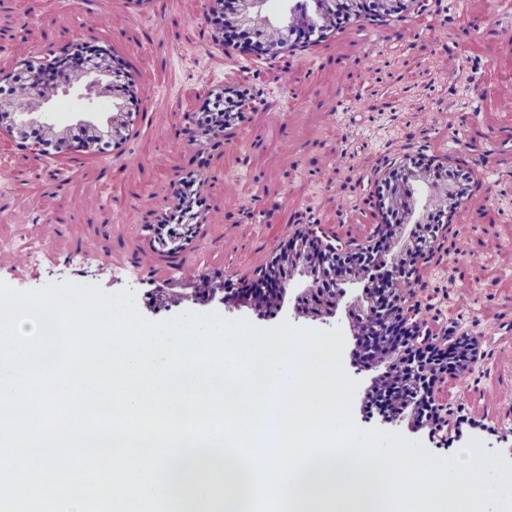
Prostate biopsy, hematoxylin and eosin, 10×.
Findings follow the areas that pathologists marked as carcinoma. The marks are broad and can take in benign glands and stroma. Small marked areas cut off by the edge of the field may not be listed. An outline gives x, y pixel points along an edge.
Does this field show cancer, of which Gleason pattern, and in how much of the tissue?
No carcinoma. Benign prostate.